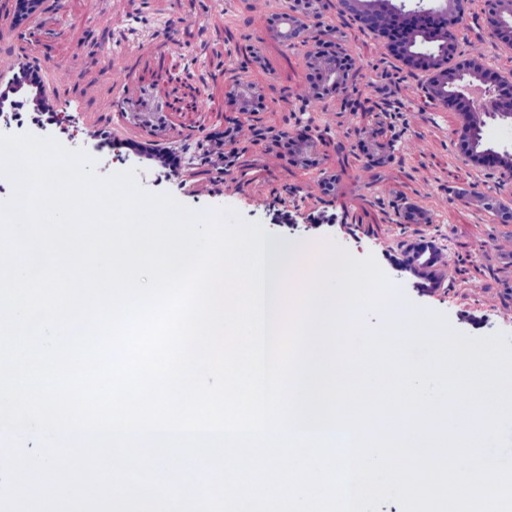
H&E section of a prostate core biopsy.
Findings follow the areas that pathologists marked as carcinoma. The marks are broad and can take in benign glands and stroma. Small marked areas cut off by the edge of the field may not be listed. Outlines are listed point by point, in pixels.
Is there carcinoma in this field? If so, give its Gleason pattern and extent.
Yes: adenocarcinoma of the prostate, Gleason pattern 4.
Pattern 4 in about 85% of the tissue.
Cribriform pattern: absent.
Pattern 4:
0,0 11,59 68,74 178,171 357,212 511,309 511,144 485,143 511,122 511,0